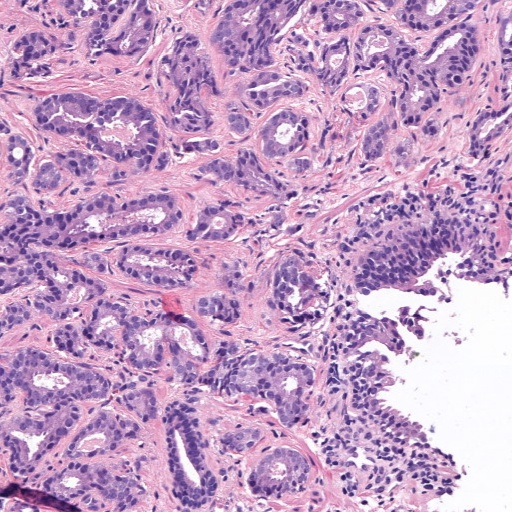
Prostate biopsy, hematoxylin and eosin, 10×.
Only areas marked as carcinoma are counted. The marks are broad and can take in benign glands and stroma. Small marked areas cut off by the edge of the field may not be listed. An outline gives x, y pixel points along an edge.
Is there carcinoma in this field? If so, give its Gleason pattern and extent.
Yes: prostatic adenocarcinoma, Gleason patterns 4 and 3.
Pattern 4 in about 35% and pattern 3 in about 10% of the tissue.
Cribriform pattern: absent.
Pattern 4:
(2, 204) (0, 293) (37, 290) (0, 310) (0, 339) (43, 315) (58, 322) (50, 344) (17, 350) (10, 362) (0, 359) (0, 390) (6, 406) (0, 417) (0, 447) (12, 476) (25, 480) (39, 473) (51, 460) (36, 468) (84, 417) (85, 400) (111, 397) (125, 412) (152, 419) (160, 405) (153, 388) (115, 384) (131, 368) (168, 366) (180, 382) (209, 385) (229, 398) (260, 397) (286, 428) (305, 412) (319, 373) (311, 353) (304, 348) (254, 350) (220, 336) (243, 315) (239, 297) (258, 285) (245, 279) (238, 261) (217, 264) (207, 289) (191, 302) (186, 314) (161, 314) (147, 322) (112, 299) (106, 286) (89, 275) (109, 269) (103, 250) (116, 241) (182, 226) (183, 214) (175, 198) (163, 195) (128, 201) (112, 189) (98, 189) (94, 184) (99, 175) (96, 154) (79, 144) (66, 144) (39, 165) (24, 191)
(88, 53) (96, 59) (157, 61) (177, 91) (178, 98) (169, 107) (170, 124) (198, 133) (177, 147) (177, 153) (196, 155) (227, 149) (226, 159) (198, 164) (191, 178) (203, 185) (234, 190) (240, 157) (255, 128) (255, 121) (237, 99) (239, 78) (277, 65) (296, 76) (309, 94) (316, 95) (338, 88) (353, 74) (377, 74) (396, 88) (369, 123) (360, 144) (363, 157) (372, 163) (396, 134) (410, 126) (431, 137) (443, 133) (445, 120) (436, 113) (446, 95) (462, 88) (477, 69) (487, 35) (474, 23) (454, 25) (422, 52) (399, 29) (376, 18) (361, 28) (352, 43) (341, 36) (314, 55) (306, 33) (289, 27) (310, 0) (178, 0) (183, 33) (166, 50) (159, 27) (161, 12) (153, 0) (111, 0) (92, 30)
Pattern 3:
(0, 142) (0, 183) (11, 184) (27, 175) (45, 142) (55, 135) (89, 141) (120, 163) (132, 164) (138, 173) (143, 173) (153, 165) (159, 132) (150, 108) (138, 96) (120, 94) (104, 98) (88, 90) (66, 88) (50, 91) (39, 98) (26, 133) (15, 132) (5, 142)
(100, 406) (87, 412) (78, 428) (65, 438) (60, 447) (62, 463) (47, 477) (47, 492) (58, 500) (77, 500) (96, 492) (102, 495) (107, 511) (136, 511) (146, 495) (145, 482) (136, 475) (100, 469) (93, 464) (137, 438) (141, 430) (127, 418)
(313, 456) (303, 447) (285, 441) (256, 455) (247, 472) (248, 503) (244, 511) (265, 511) (273, 500) (287, 500) (308, 491) (315, 479)
(315, 11) (326, 35) (351, 29) (372, 11) (388, 12) (403, 28) (427, 35) (484, 6) (480, 6) (486, 0) (319, 0)